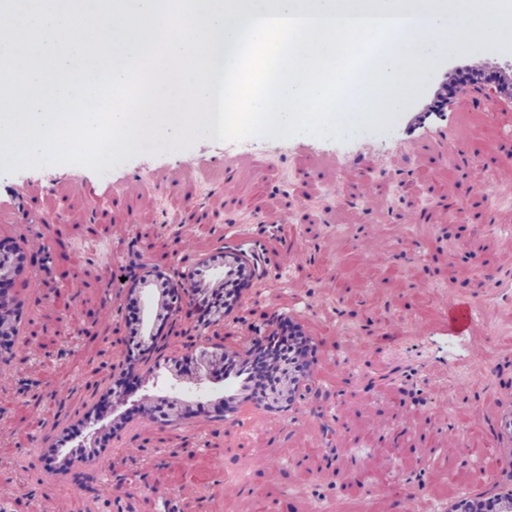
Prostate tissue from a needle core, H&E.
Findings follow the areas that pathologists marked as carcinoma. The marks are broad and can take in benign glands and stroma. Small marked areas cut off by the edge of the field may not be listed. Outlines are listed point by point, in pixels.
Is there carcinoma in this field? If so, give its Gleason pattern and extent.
Benign prostatic tissue; no carcinoma.